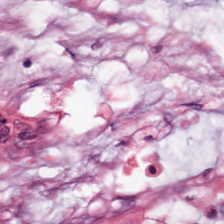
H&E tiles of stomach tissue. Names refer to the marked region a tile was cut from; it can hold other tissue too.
Region of mucin.
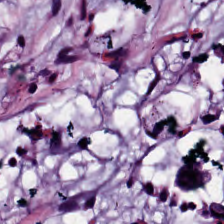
Region of mucin.
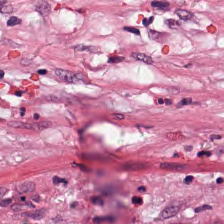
Region of stroma.
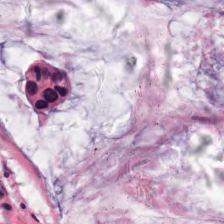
Region of mucin.